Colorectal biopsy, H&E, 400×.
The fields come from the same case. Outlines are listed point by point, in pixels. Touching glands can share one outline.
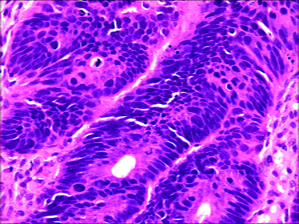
Tumor epithelium in the picture above:
170,0 43,4 43,11 16,32 7,69 11,76 36,76 31,85 49,86 34,99 15,103 15,115 0,124 0,145 34,153 50,127 61,136 76,132 98,97 117,92 148,66 142,51 176,25 178,13
298,0 214,0 160,76 91,125 63,193 31,223 247,223 264,185 232,140 272,104 278,50 298,50
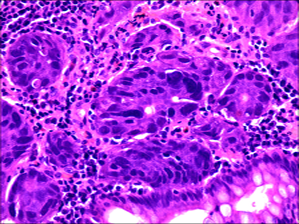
Tumor epithelium in the picture above:
0,98 0,223 40,223 60,197 57,183 32,169 15,180 5,198 5,171 34,140 29,126 10,104
46,34 23,34 10,47 8,74 27,91 46,84 51,76 61,71 61,50
49,132 46,145 46,152 49,159 58,166 75,164 78,147 64,133 59,131
130,36 138,63 101,87 91,127 122,139 99,176 154,190 99,190 86,223 298,223 298,157 241,151 241,123 271,100 265,77 185,56 163,23
224,0 269,33 270,64 298,90 298,0
Impression: adenocarcinoma.